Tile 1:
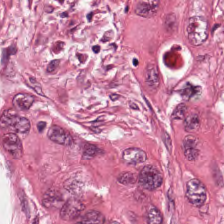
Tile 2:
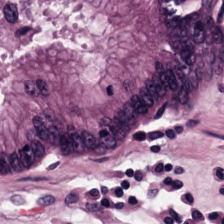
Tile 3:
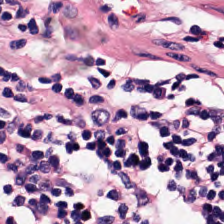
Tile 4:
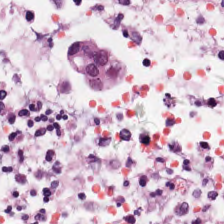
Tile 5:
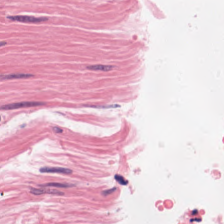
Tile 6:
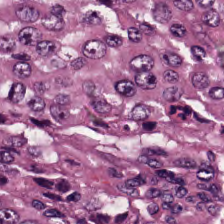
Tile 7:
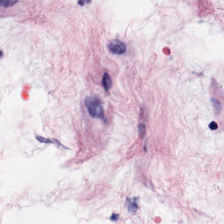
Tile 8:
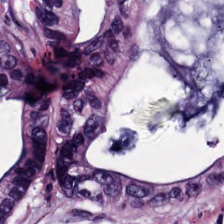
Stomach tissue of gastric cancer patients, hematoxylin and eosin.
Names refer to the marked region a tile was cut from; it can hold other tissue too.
Tile 1: tumor epithelium.
Tile 2: normal mucosa.
Tile 3: lymphocyte aggregate.
Tile 4: debris.
Tile 5: muscle.
Tile 6: tumor epithelium.
Tile 7: stroma.
Tile 8: tumor epithelium.